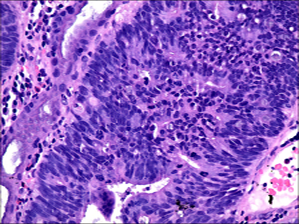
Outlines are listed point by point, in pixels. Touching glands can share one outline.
Endoscopic biopsy of the large bowel, hematoxylin and eosin.
Tumor epithelium:
128,0 112,0 95,19 88,22 79,36 70,42 70,51 64,56 60,53 61,36 72,18 86,4 86,0 76,0 69,6 59,5 52,14 51,45 47,56 51,58 53,73 58,79 48,90 35,94 0,134 0,185 8,191 8,199 0,223 16,223 16,196 21,176 37,142 55,123 59,115 60,97 66,92 66,83 70,79 71,67 77,56 87,50 89,39 115,9
0,3 0,76 13,61 13,50 17,39 13,15 8,6
298,0 229,0 239,16 227,24 201,0 143,0 97,47 23,223 80,223 89,204 110,220 109,184 164,177 126,200 123,223 237,223 247,167 298,98
Diagnosis: adenocarcinoma.